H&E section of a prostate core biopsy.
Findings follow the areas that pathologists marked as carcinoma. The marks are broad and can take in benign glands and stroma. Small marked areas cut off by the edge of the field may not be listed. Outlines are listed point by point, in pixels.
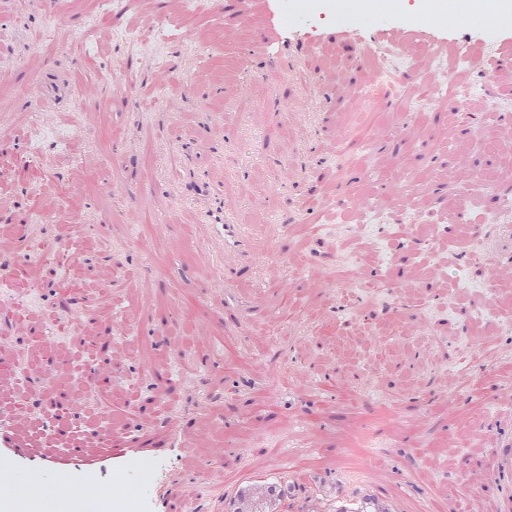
Prostatic adenocarcinoma, Gleason pattern 4 in under 5% of the tissue.
Pattern 4:
401,511 376,491 369,476 349,468 324,478 310,472 313,482 310,486 301,485 292,477 284,481 275,475 239,479 230,488 227,511